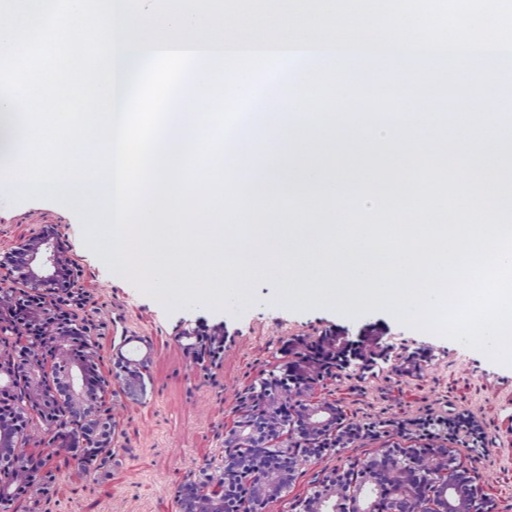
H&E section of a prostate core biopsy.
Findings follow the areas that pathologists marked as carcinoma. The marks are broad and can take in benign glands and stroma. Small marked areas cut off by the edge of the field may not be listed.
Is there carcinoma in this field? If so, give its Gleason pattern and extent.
Yes: adenocarcinoma of the prostate, Gleason pattern 4.
Pattern 4 in about 75% of the tissue.
No cribriform glands.